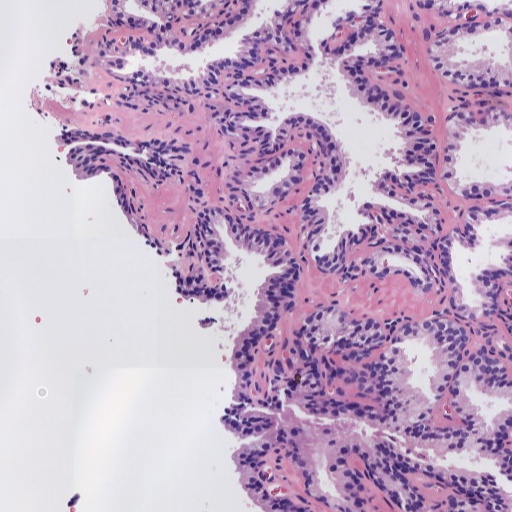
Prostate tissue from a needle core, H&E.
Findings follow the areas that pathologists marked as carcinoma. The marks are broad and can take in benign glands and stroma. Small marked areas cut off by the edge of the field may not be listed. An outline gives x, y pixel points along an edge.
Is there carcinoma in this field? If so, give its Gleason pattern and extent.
No carcinoma. Benign prostate.